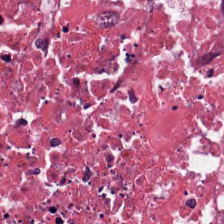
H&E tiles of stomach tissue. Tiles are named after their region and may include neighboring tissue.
Debris.
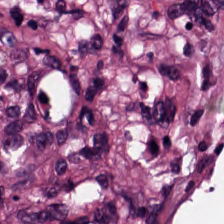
Tumor epithelium.
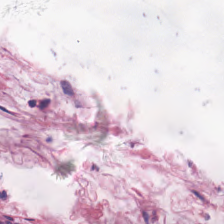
Mucus.
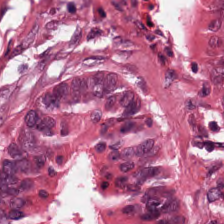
Tumor epithelium.